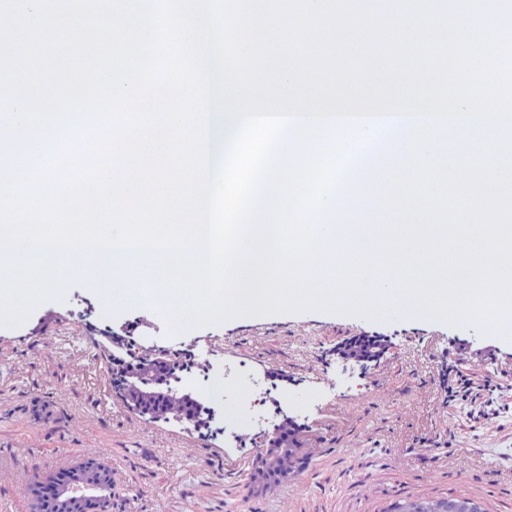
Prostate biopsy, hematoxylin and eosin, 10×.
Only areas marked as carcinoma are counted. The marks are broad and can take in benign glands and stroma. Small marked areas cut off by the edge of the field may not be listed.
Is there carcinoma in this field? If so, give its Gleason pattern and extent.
Yes: adenocarcinoma of the prostate, Gleason pattern 4.
Pattern 4 in about 25% of the tissue.
Cribriform glands are present.